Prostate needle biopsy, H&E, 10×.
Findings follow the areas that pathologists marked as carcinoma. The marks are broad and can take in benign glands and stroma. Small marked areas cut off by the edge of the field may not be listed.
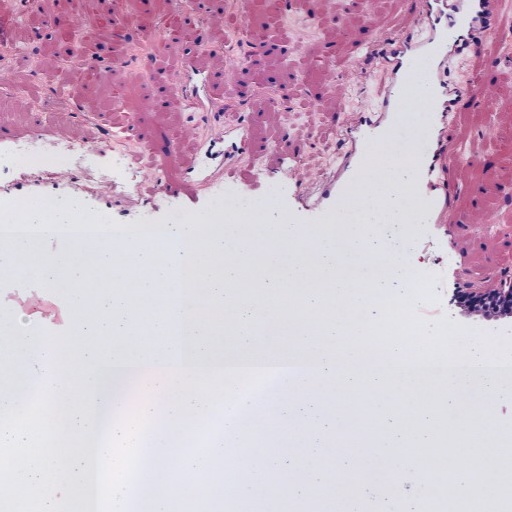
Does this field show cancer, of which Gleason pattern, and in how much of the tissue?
No carcinoma. Benign prostate.